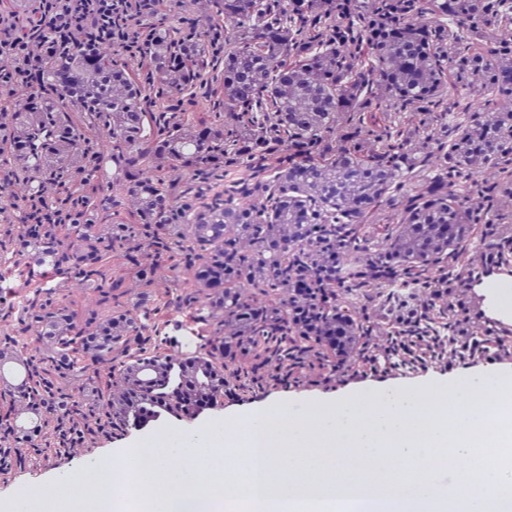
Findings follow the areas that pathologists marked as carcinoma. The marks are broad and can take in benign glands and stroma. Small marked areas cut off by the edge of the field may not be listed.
Prostate tissue from a needle core, H&E.
Adenocarcinoma of the prostate, Gleason pattern 4 in nearly all of the tissue.
No cribriform glands.